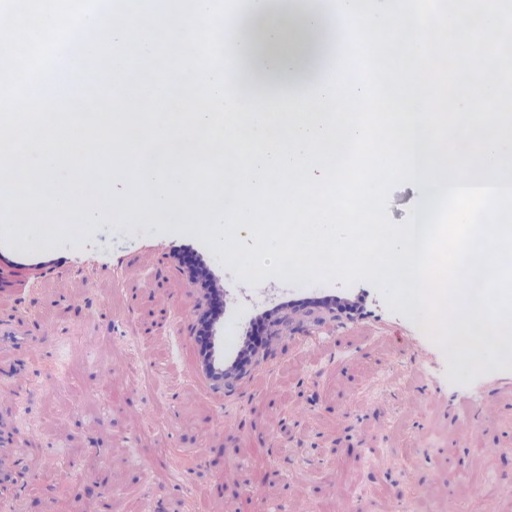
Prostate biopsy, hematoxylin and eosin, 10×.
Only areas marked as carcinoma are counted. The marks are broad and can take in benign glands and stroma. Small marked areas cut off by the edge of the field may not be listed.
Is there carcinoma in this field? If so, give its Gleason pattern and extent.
Benign prostatic tissue; no carcinoma.